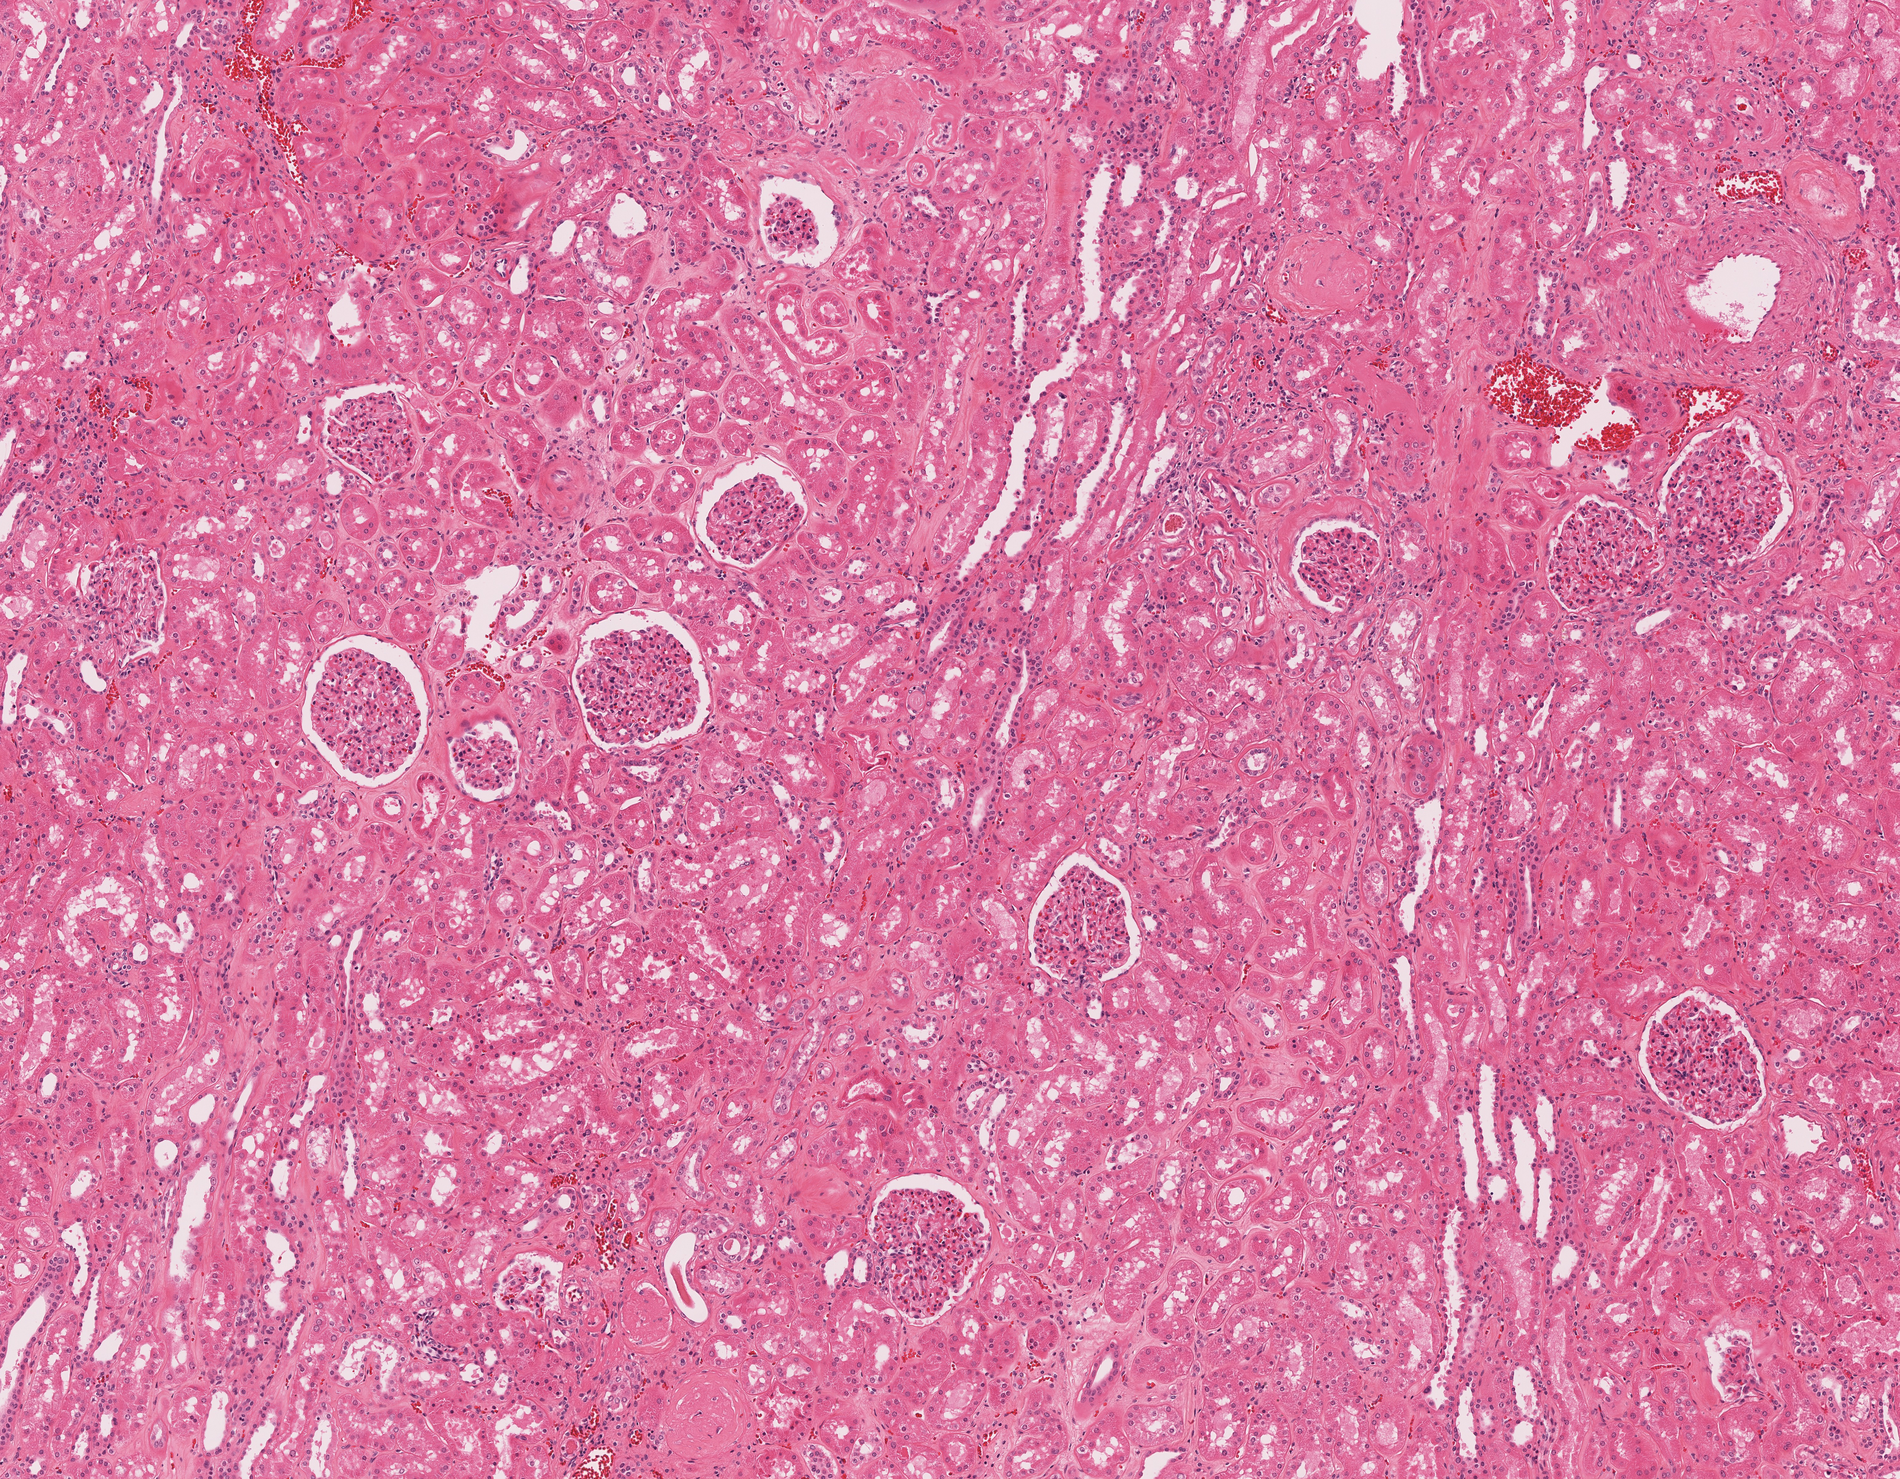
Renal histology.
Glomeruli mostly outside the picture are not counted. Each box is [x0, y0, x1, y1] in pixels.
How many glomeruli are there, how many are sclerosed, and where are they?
18 glomeruli: 14 non-sclerosed and 4 sclerotic, so 22% are sclerotic.
Sclerotic:
- [616, 1282, 677, 1347]
- [661, 1375, 755, 1459]
- [1271, 237, 1375, 313]
- [1783, 159, 1862, 240]
Non-sclerosed:
- [85, 545, 170, 665]
- [299, 634, 438, 792]
- [313, 384, 420, 485]
- [445, 718, 524, 802]
- [491, 1252, 566, 1320]
- [566, 603, 721, 764]
- [689, 452, 814, 576]
- [754, 166, 852, 274]
- [868, 1166, 999, 1321]
- [1022, 844, 1148, 992]
- [1282, 517, 1390, 615]
- [1545, 489, 1666, 614]
- [1634, 987, 1771, 1131]
- [1652, 417, 1799, 570]